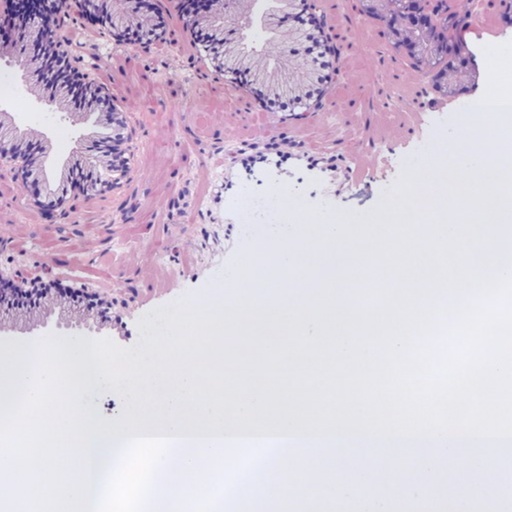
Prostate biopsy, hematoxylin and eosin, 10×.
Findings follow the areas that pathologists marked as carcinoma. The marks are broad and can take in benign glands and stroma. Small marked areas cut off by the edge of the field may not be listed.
Prostatic adenocarcinoma, Gleason pattern 4 in about 5% of the tissue.
Cribriform pattern: absent.